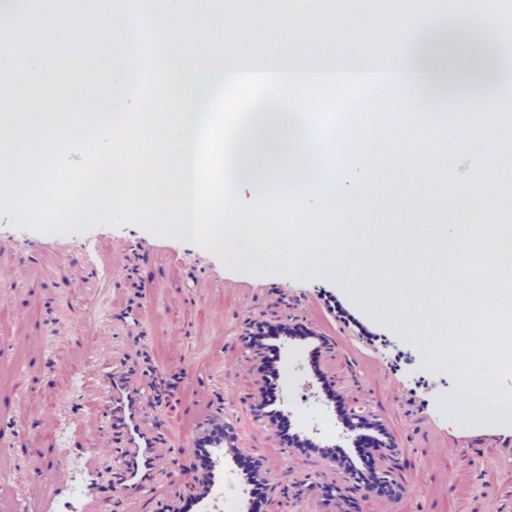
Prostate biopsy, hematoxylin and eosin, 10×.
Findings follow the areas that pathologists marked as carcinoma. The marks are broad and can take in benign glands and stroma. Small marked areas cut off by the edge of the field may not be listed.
Benign prostatic tissue; no carcinoma.